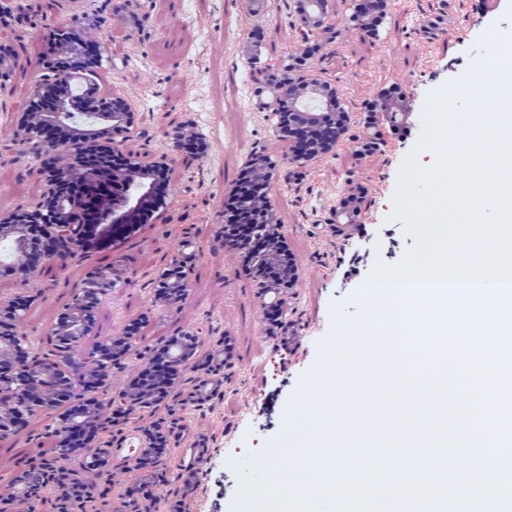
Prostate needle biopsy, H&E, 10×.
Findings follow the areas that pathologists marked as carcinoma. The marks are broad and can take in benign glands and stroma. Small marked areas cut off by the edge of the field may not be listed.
Prostatic adenocarcinoma, Gleason pattern 4 in about 25% of the tissue.
Cribriform pattern: absent.